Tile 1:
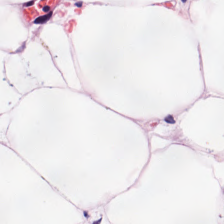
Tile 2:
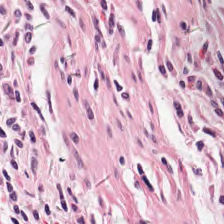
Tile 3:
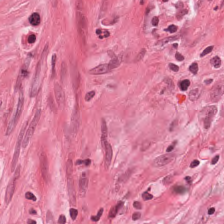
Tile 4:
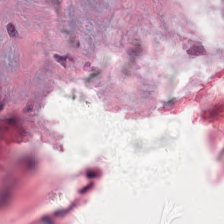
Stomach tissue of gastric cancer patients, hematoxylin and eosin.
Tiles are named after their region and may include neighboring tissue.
Tile 1: adipose tissue.
Tile 2: stroma.
Tile 3: stroma.
Tile 4: mucus.